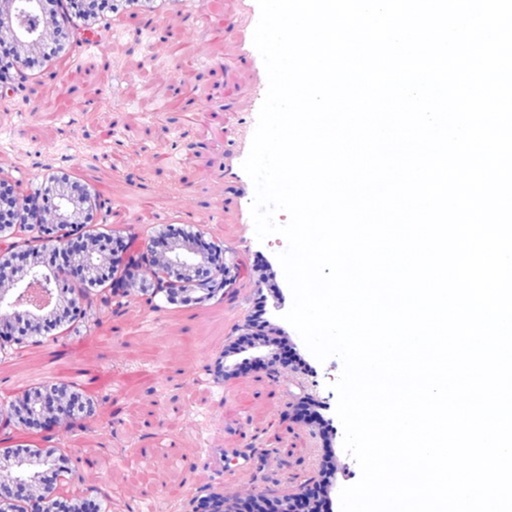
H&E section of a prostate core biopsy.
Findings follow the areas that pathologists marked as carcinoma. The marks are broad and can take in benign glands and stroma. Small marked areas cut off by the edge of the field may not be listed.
Adenocarcinoma, Gleason pattern 3 in about 40% of the tissue.